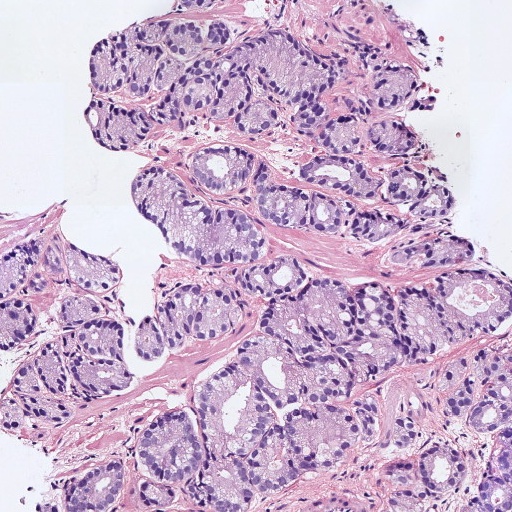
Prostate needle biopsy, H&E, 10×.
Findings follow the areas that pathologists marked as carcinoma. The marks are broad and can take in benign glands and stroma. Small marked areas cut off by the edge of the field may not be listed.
Diagnosis: adenocarcinoma
Gleason pattern 3: under 5% of the tissue